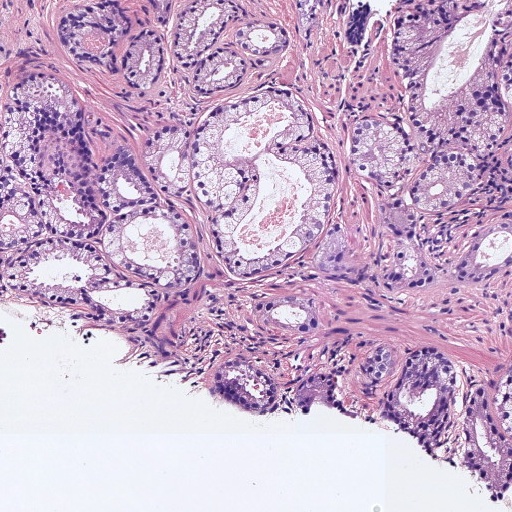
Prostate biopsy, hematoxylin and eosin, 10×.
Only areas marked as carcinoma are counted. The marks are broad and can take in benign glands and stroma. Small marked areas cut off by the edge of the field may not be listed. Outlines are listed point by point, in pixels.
Adenocarcinoma of the prostate, Gleason pattern 3 in about 40% of the tissue.
Pattern 3:
66,8 55,29 85,78 104,226 92,243 15,240 1,261 10,288 106,320 317,331 320,303 289,266 335,218 334,152 290,77 289,40 237,0 202,0 176,28 135,35 137,16 113,0